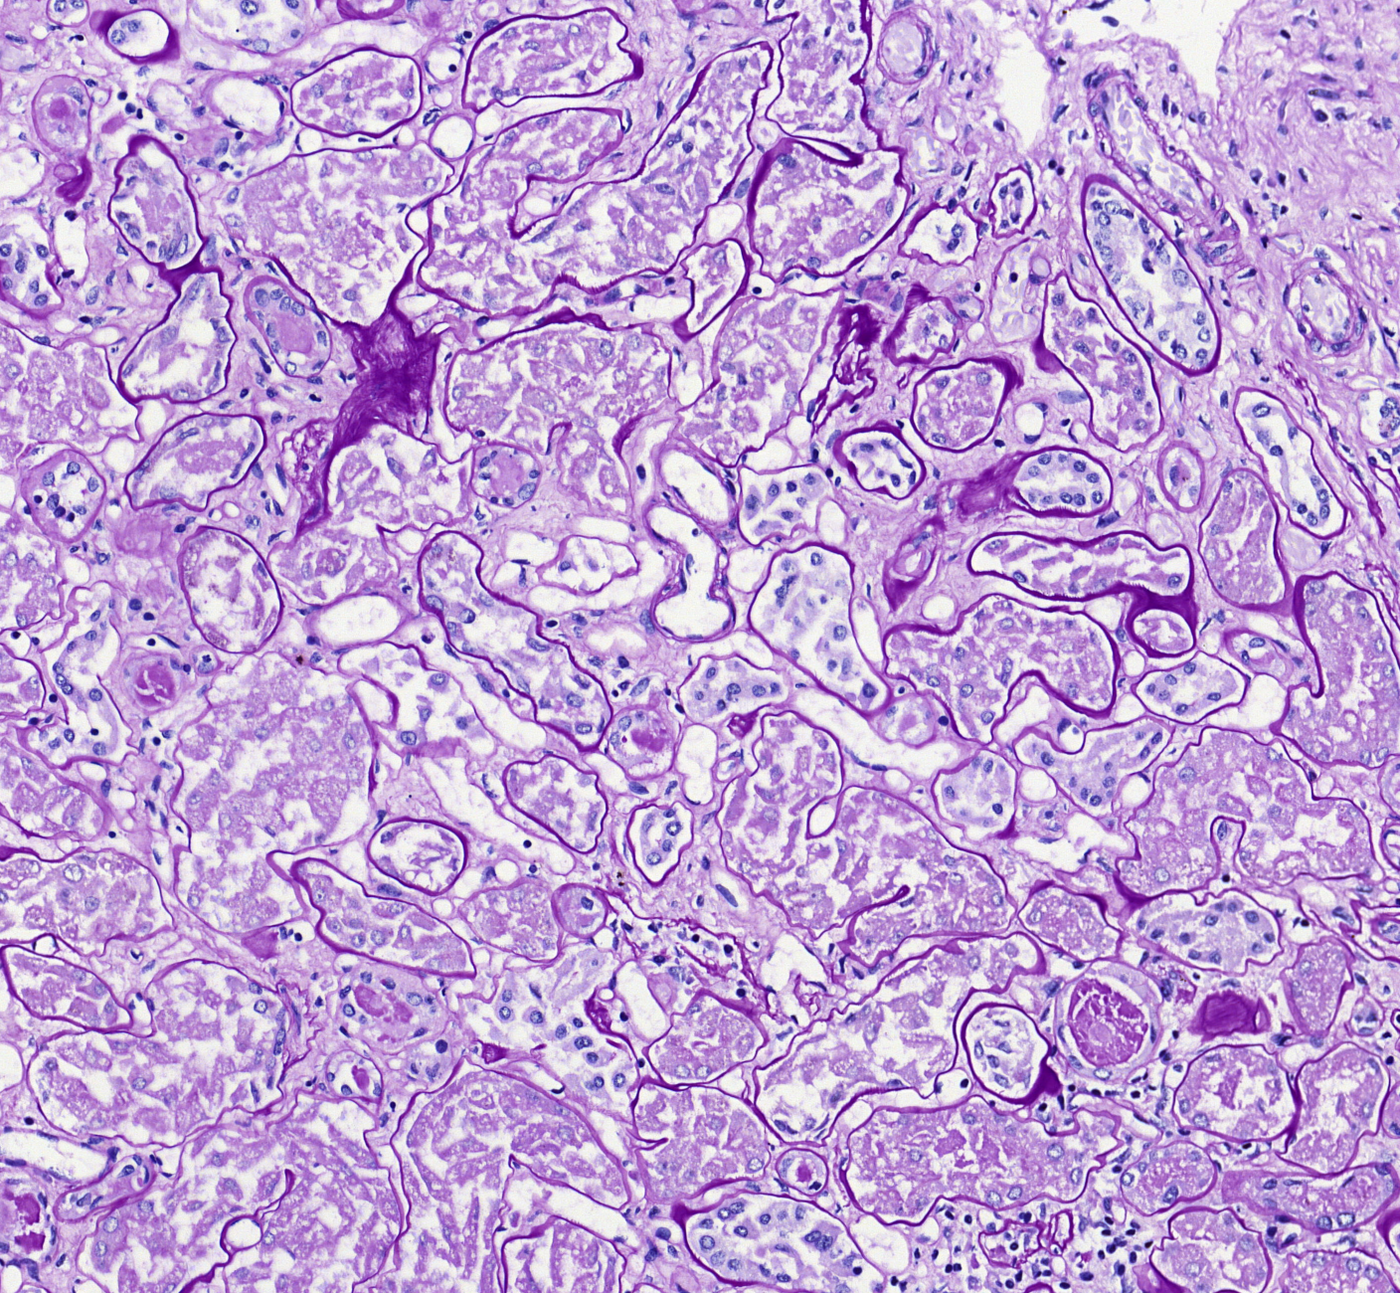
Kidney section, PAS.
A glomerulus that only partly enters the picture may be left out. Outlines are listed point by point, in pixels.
No glomeruli in this field.